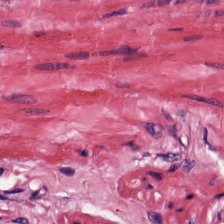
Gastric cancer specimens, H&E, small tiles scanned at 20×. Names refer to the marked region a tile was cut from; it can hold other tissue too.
Muscle.